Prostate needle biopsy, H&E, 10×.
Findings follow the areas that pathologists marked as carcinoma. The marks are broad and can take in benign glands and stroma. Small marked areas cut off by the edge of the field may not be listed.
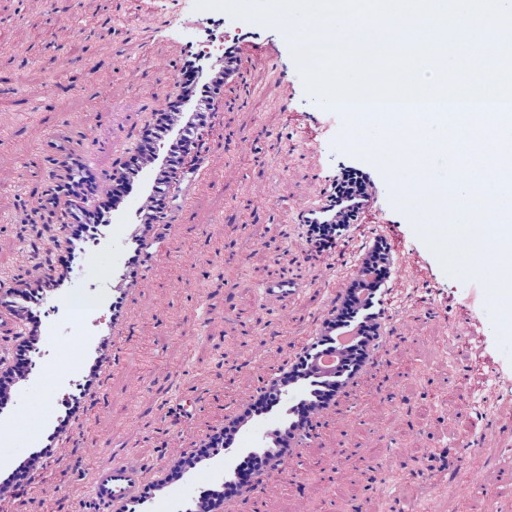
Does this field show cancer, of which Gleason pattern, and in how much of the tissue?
No carcinoma. Benign prostate.